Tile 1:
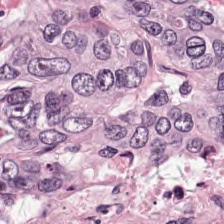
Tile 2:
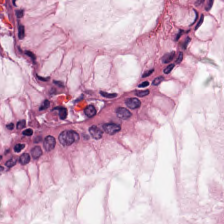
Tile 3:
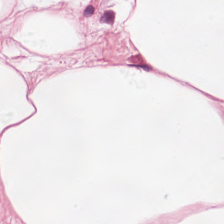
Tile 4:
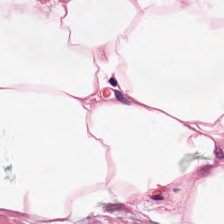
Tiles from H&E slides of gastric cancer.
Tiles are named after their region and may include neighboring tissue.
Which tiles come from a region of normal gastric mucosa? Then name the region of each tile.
Tile 2.
Tile 1: tumor epithelium.
Tile 2: normal gastric mucosa.
Tile 3: adipose tissue.
Tile 4: adipose tissue.